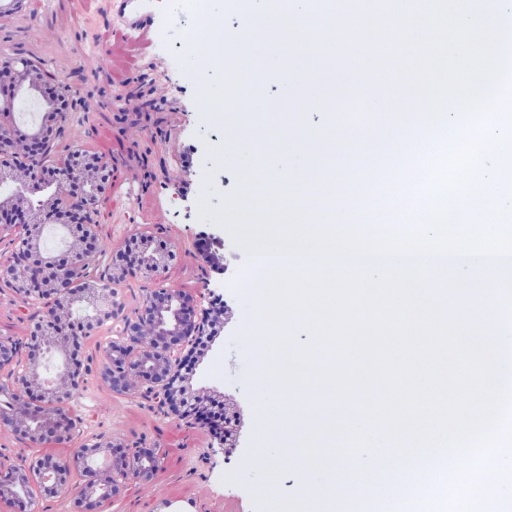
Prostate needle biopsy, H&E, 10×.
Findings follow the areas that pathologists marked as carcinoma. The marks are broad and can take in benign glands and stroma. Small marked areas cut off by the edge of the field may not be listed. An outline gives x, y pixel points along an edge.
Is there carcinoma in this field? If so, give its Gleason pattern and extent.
Yes: adenocarcinoma, Gleason pattern 3.
Pattern 3 in about 75% of the tissue.
Pattern 3:
1,56 0,511 216,511 160,473 209,448 168,404 193,333 176,241 117,221 122,184 176,153 181,96 122,81 75,129 79,96 35,52